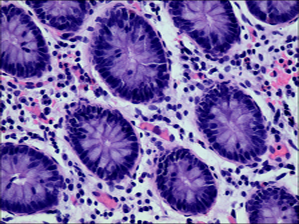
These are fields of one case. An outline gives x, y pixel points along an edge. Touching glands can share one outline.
Colorectal mucosa, biopsy, H&E.
Crypts in the picture above:
1,7 0,69 24,77 39,76 49,63 46,41 21,8
0,143 0,209 32,213 56,204 57,191 65,185 54,162 26,145
26,0 44,23 67,30 75,30 95,3 94,0
83,106 67,124 65,138 101,178 119,181 129,175 139,153 133,130 117,110
98,17 101,26 92,53 110,91 131,102 161,101 168,86 168,56 152,28 124,8 111,12 109,18
163,154 159,158 156,179 161,195 183,212 207,212 215,196 215,184 206,165 187,149
171,0 168,7 174,24 204,52 218,56 231,43 239,42 239,26 228,0
222,83 199,103 200,126 221,155 246,162 266,149 260,112 246,95
246,0 250,12 266,23 280,23 298,16 298,0
246,203 250,223 298,223 298,200 279,188 262,187
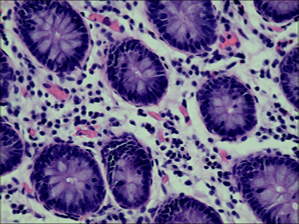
Crypts in the picture above:
0,123 1,176 8,173 19,164 22,155 22,147 18,135 9,127
15,0 15,16 32,54 56,71 69,73 75,66 80,67 78,61 87,46 87,33 67,1
45,147 31,174 40,199 61,212 95,211 104,195 95,159 78,146
113,140 102,149 102,161 108,169 107,181 115,200 123,208 143,211 151,184 146,149 129,137
112,47 107,69 112,86 130,104 157,103 166,86 164,69 157,56 138,40
146,0 150,17 171,45 196,53 210,50 216,39 216,24 209,0
155,218 155,223 223,223 212,208 182,193 166,200
212,77 197,92 208,130 230,136 243,134 256,123 248,90 230,77
234,166 238,189 263,223 298,223 298,160 257,156
254,0 258,9 274,21 290,19 298,15 298,0
294,47 284,56 280,69 283,89 298,107 298,47
The tissue shows bland colorectal crypts without dysplasia.